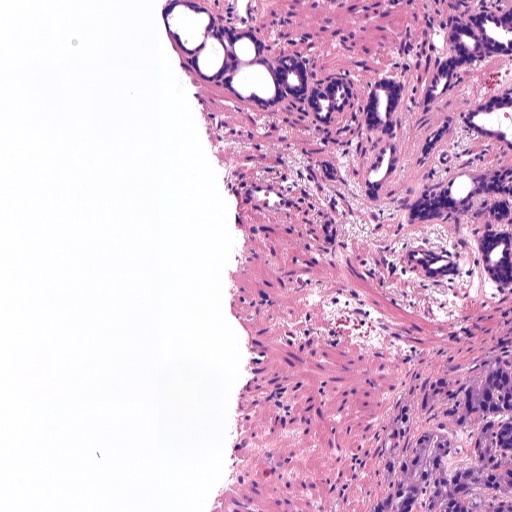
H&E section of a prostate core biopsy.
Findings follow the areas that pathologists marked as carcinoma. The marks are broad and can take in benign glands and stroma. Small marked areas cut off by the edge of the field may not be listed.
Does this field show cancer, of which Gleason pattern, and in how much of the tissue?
Yes: adenocarcinoma of the prostate, Gleason pattern 4.
Pattern 4 in about 15% of the tissue.